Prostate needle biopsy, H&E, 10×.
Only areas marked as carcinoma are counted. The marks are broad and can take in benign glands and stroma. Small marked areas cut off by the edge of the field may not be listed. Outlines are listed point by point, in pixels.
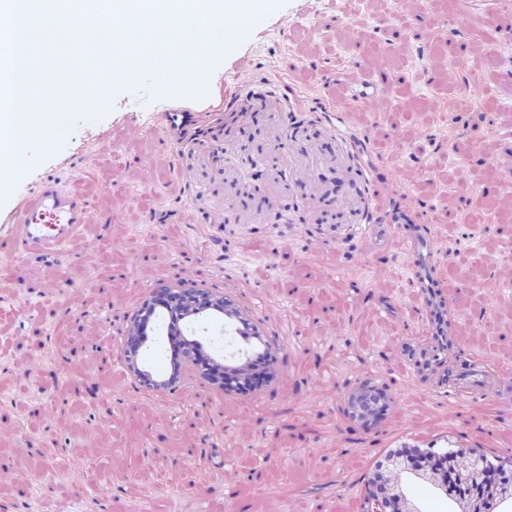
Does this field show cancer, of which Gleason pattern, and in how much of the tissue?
No carcinoma. Benign prostate.